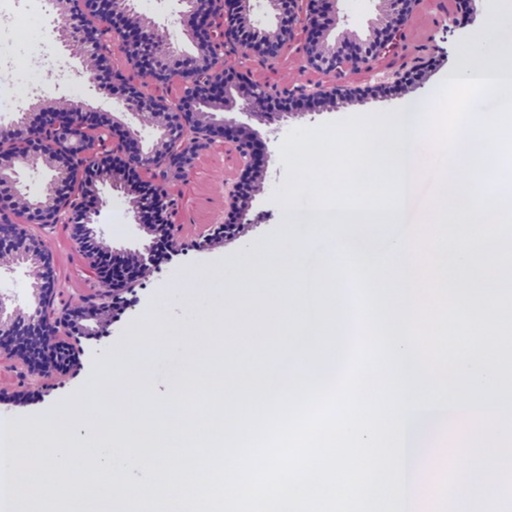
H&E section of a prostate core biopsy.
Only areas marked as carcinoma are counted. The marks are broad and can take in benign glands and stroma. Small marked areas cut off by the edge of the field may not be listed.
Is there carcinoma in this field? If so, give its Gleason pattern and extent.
Benign prostatic tissue; no carcinoma.